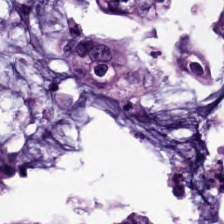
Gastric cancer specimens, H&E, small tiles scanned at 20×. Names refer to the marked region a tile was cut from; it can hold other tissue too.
Mucin.
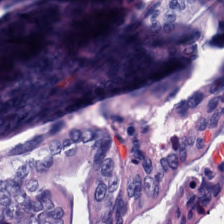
Tumor epithelium.
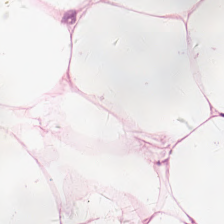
Adipose tissue.
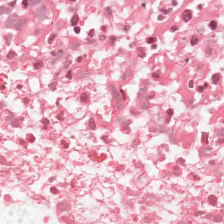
Debris.